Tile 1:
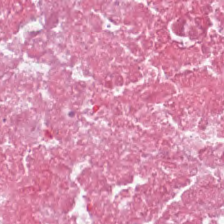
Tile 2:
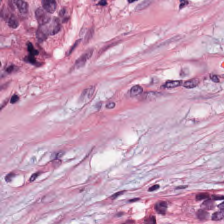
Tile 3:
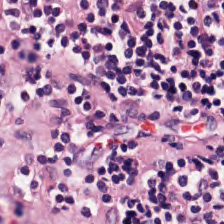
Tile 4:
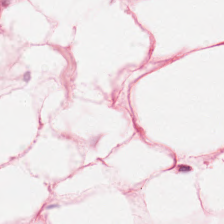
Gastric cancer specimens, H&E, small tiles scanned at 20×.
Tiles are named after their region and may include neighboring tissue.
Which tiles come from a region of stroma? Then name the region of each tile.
Tile 2.
Tile 1: debris.
Tile 2: stroma.
Tile 3: lymphocyte aggregate.
Tile 4: adipose tissue.